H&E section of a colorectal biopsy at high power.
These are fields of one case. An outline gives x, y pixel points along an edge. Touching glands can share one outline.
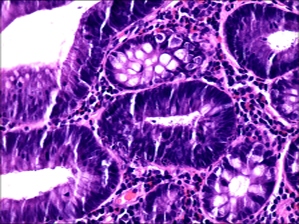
Epithelium in the picture above:
0,32 18,16 65,5 71,0 0,0
162,0 100,0 80,19 64,61 0,71 0,125 18,126 41,118 48,121 62,111 69,112 89,90 107,44 116,33 161,5
90,128 65,125 58,129 0,133 0,174 58,165 69,167 74,174 65,184 36,197 1,199 0,223 46,223 50,219 82,217 113,192 118,176 116,163 101,149
236,115 227,94 190,81 143,94 118,95 101,114 98,125 108,143 131,155 199,169 209,166 229,146
203,49 187,37 180,39 162,33 139,35 111,53 106,74 113,84 129,89 144,88 153,82 173,80 193,72 204,59
160,184 154,191 146,195 142,207 147,213 148,219 170,222 179,214 179,202 183,196 183,187
264,145 245,139 207,178 203,206 215,219 242,223 272,192 275,155
228,16 223,25 230,52 243,68 259,77 270,78 298,66 298,38 278,53 274,53 266,42 266,38 276,31 298,31 298,14 267,3 249,3
298,70 275,82 271,88 271,105 287,121 298,120
298,137 290,143 288,156 285,162 285,172 287,181 293,188 298,190
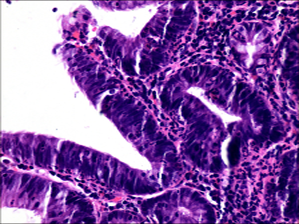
Epithelium in the picture above:
0,133 0,152 9,157 22,158 55,172 77,172 84,180 94,180 125,193 152,193 181,173 179,154 168,137 155,129 152,116 138,99 121,88 104,66 71,44 62,48 70,75 93,104 101,104 102,113 148,159 151,168 132,168 110,155 68,140 31,133
0,171 1,206 32,209 41,216 42,223 95,223 92,204 64,184 13,170
87,12 74,24 70,25 68,30 63,31 64,38 68,36 82,42 86,40 87,25 90,19
93,0 99,6 118,10 157,1 160,4 158,11 135,37 107,26 100,32 106,53 121,63 123,71 132,75 159,70 166,63 168,46 186,30 193,12 192,0
215,215 196,191 182,188 144,200 136,214 114,210 101,223 215,223
179,69 163,83 160,99 164,110 184,122 185,153 202,169 220,172 234,166 249,138 258,144 284,137 282,122 242,79 233,84 227,69 209,64
242,22 239,29 231,35 230,53 237,64 254,74 258,67 266,67 271,63 269,55 272,34 256,22
298,148 285,153 278,174 278,185 275,187 285,202 284,215 298,219
284,34 279,48 282,53 282,74 298,100 298,25
The findings are those of high-grade dysplasia (intraepithelial neoplasia).